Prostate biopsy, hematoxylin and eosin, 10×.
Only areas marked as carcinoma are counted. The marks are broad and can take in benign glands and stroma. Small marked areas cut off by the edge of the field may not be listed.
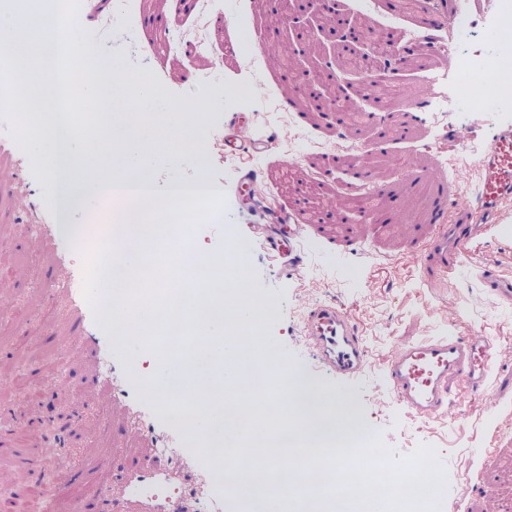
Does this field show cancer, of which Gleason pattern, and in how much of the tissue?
No carcinoma. Benign prostate.